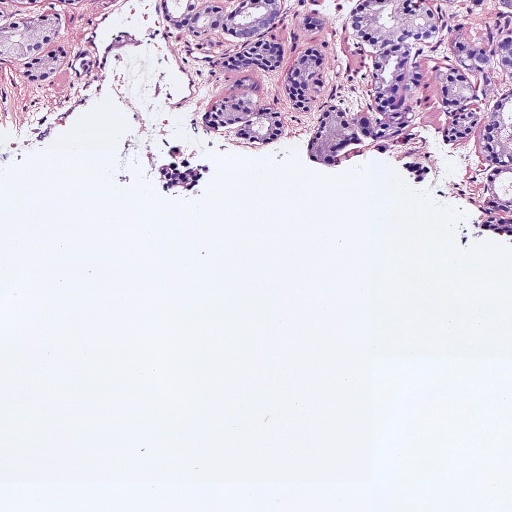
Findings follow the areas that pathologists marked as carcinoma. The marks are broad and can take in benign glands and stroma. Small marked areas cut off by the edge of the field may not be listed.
Prostate needle biopsy, H&E, 10×.
Adenocarcinoma, Gleason pattern 3 in about 20% of the tissue.